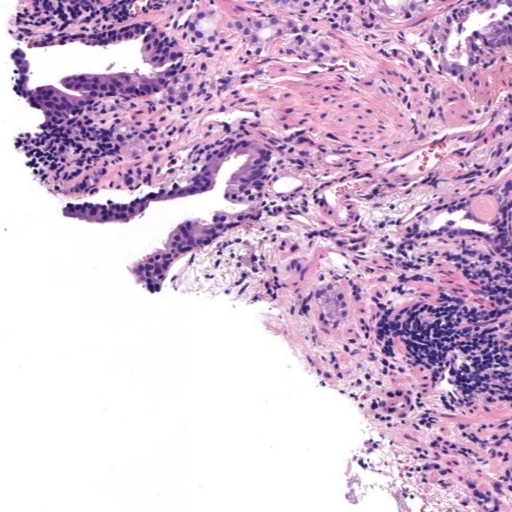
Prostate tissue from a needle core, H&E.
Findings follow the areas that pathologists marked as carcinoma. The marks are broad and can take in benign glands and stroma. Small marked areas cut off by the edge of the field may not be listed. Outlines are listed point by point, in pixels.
Diagnosis: adenocarcinoma
Gleason pattern 4: about 10% of the tissue
Pattern 4:
182,20 184,35 201,45 212,44 219,37 239,37 251,48 283,40 288,54 298,56 310,66 324,66 342,51 342,44 334,32 316,20 297,18 299,13 325,0 243,0 249,3 266,1 270,6 259,12 197,10 186,12
369,0 378,19 402,26 442,73 477,75 493,63 511,69 511,0